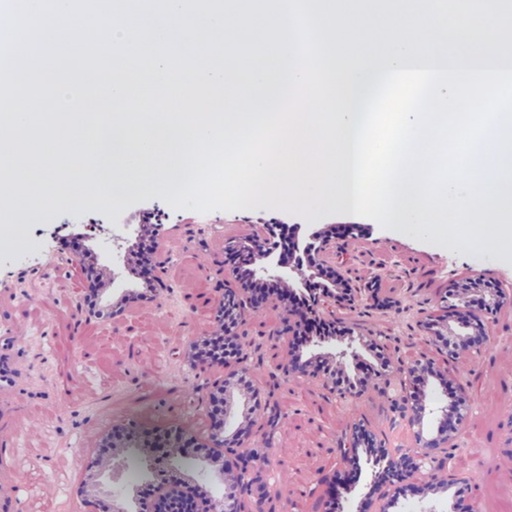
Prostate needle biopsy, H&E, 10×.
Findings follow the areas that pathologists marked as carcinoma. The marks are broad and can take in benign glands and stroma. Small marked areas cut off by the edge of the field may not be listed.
Benign prostatic tissue; no carcinoma.